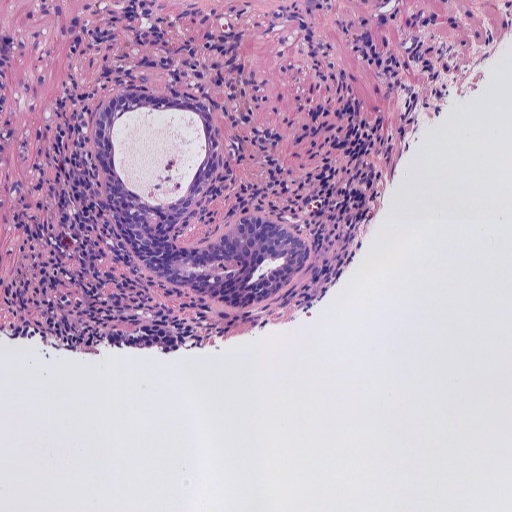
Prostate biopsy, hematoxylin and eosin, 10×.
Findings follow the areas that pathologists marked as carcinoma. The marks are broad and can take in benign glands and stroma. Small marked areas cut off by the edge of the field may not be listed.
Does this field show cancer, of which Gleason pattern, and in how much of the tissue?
No carcinoma. Benign prostate.